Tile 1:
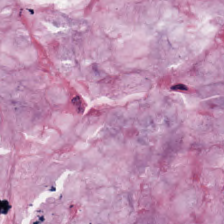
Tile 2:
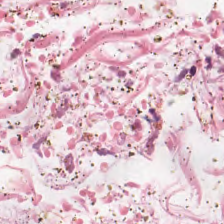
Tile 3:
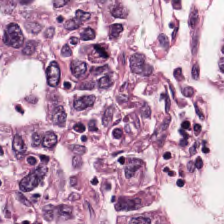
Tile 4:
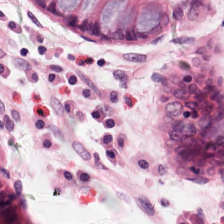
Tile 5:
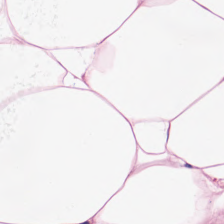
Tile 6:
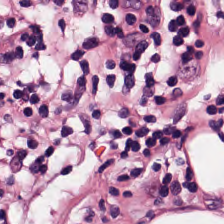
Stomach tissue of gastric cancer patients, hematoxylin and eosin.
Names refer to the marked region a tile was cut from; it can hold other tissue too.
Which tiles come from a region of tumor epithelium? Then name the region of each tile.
Tile 3.
Tile 1: mucus.
Tile 2: debris.
Tile 3: tumor epithelium.
Tile 4: normal mucosa.
Tile 5: adipose tissue.
Tile 6: lymphocyte aggregate.